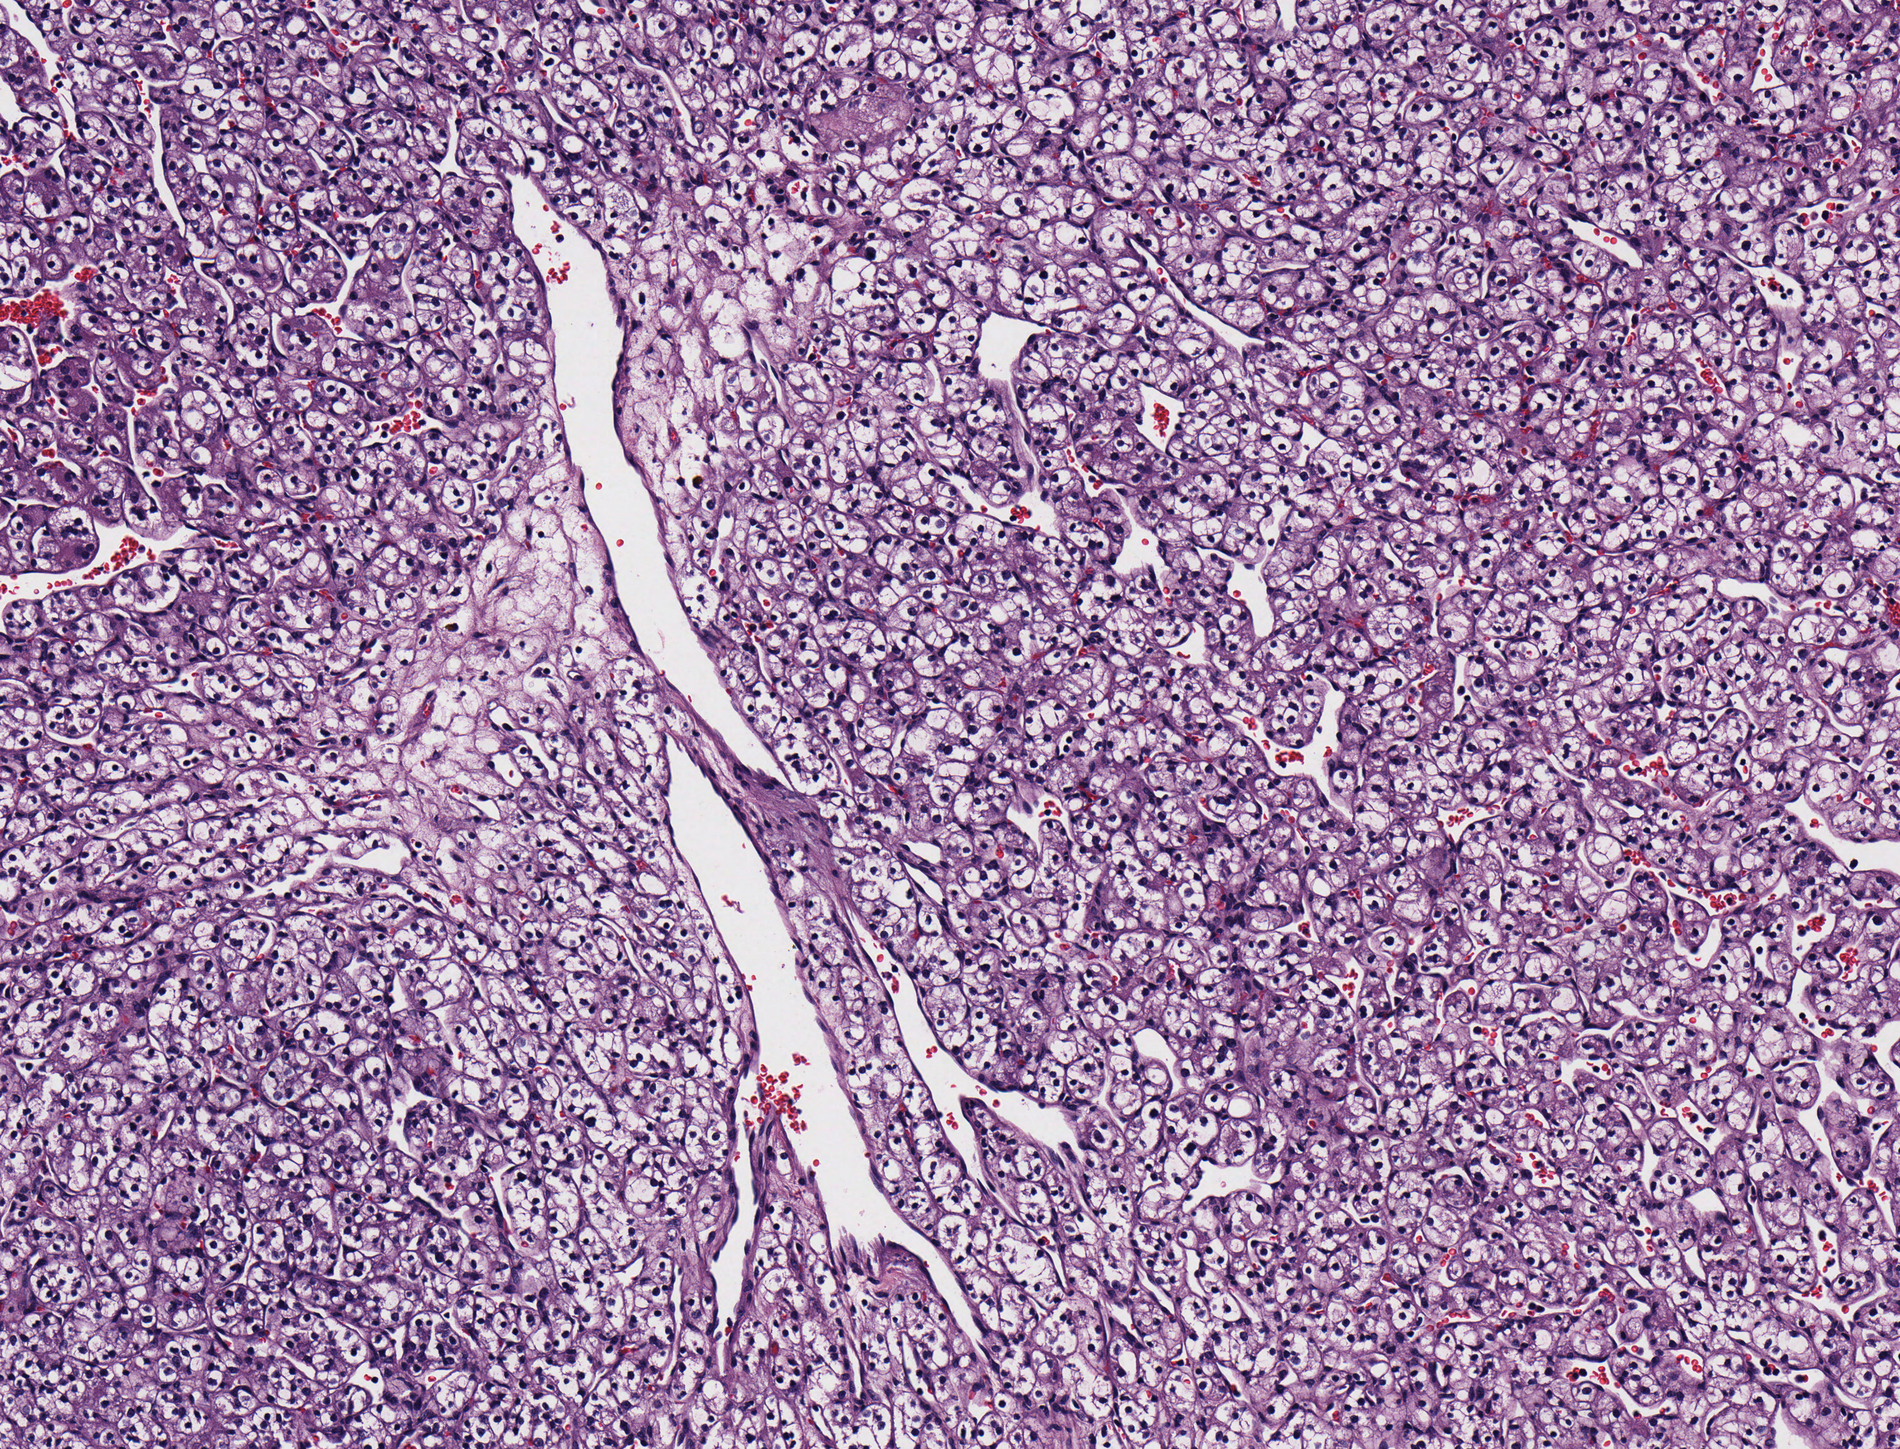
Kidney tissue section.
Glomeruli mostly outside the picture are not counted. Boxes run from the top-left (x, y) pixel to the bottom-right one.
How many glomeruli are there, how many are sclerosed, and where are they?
This field holds no glomerulus.